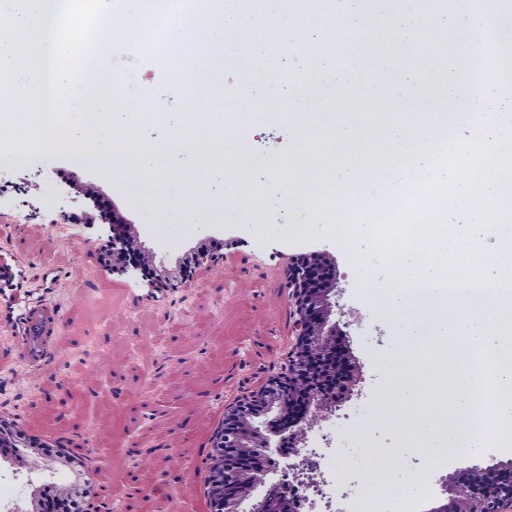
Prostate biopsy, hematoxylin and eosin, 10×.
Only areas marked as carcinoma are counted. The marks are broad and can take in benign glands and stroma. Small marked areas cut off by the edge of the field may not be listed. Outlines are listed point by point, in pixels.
Benign prostatic tissue; no carcinoma.